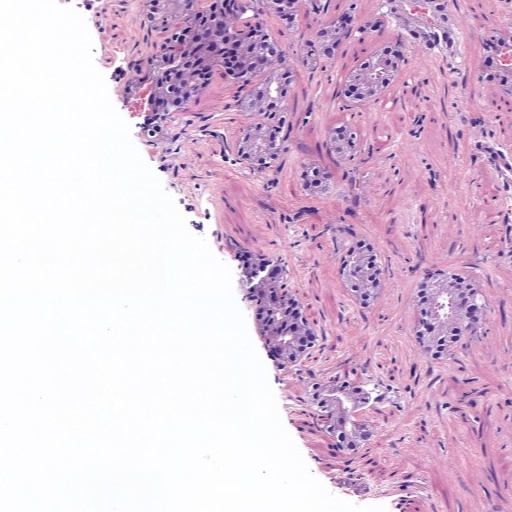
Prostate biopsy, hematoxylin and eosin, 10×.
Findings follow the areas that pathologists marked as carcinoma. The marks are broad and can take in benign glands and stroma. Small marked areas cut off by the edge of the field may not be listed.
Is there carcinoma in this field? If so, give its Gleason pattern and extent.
Yes: adenocarcinoma, Gleason patterns 4 and 3.
Pattern 4 in about 40% and pattern 3 in about 5% of the tissue.
Cribriform pattern: absent.